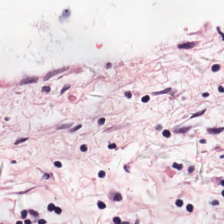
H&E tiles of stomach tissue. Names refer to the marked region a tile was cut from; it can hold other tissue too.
Tissue class: stroma.